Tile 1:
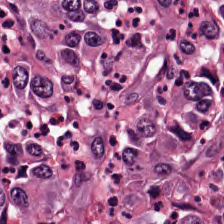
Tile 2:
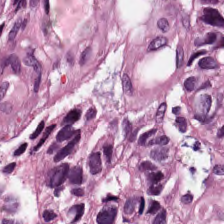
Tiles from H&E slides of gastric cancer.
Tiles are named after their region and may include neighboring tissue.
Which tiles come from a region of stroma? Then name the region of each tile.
None of them.
Tile 1: tumor epithelium.
Tile 2: tumor epithelium.